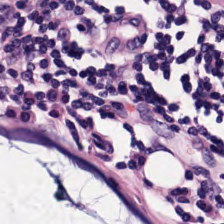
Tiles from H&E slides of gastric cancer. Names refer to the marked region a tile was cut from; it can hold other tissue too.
Tissue type: lymphocyte aggregate.
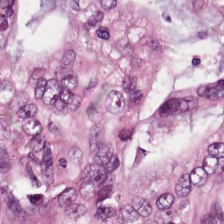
Tissue type: tumor epithelium.
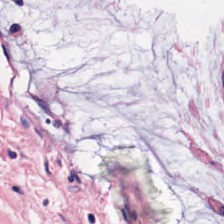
Tissue type: mucus.
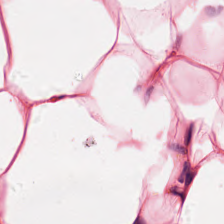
Tissue type: adipose tissue.